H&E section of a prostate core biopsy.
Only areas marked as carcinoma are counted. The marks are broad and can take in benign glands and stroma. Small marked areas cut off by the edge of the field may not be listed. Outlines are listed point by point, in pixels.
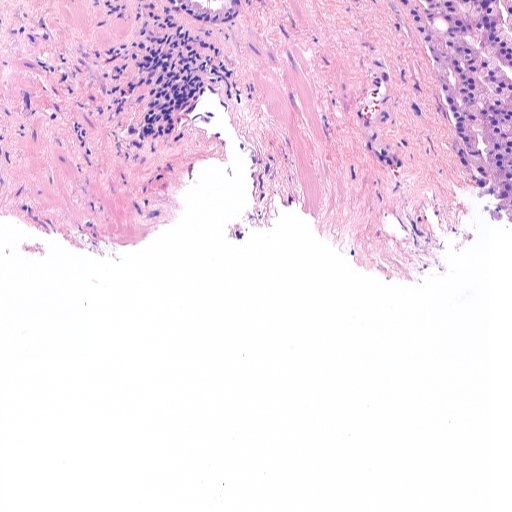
Diagnosis: adenocarcinoma
Gleason pattern 4: about 10% of the tissue
Pattern 4:
396,0 441,54 476,192 511,212 511,0